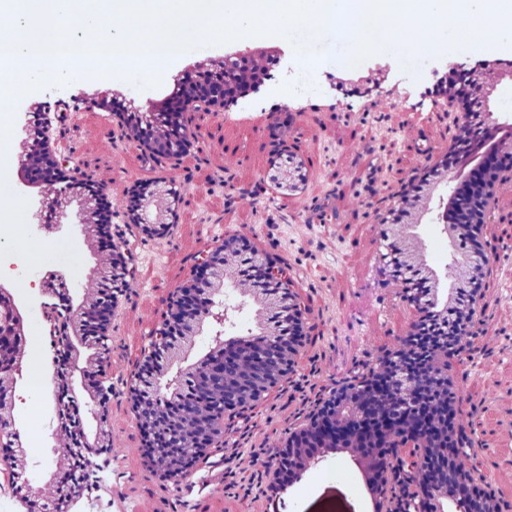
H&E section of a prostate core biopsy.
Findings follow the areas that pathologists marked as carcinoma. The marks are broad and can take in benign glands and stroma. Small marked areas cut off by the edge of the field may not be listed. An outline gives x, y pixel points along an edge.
Benign prostatic tissue; no carcinoma.